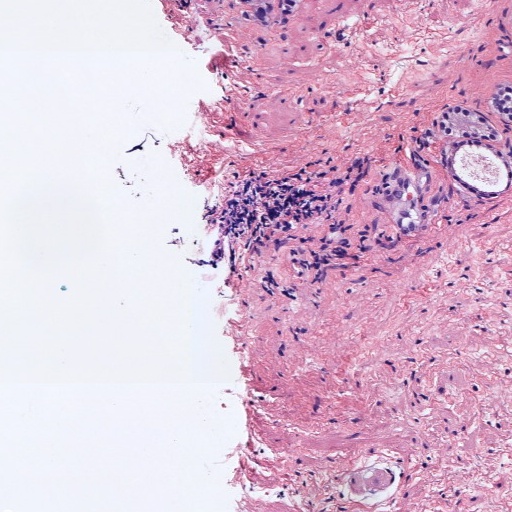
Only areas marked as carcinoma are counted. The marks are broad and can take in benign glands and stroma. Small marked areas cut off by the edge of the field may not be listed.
Prostate tissue from a needle core, H&E.
Diagnosis: adenocarcinoma of the prostate
Gleason pattern 3: about 5% of the tissue